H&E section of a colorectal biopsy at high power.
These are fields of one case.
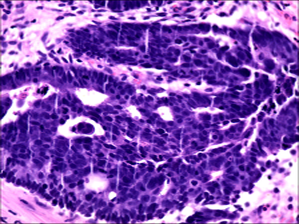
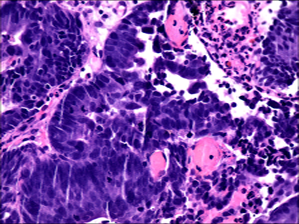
Diagnosis: colorectal adenocarcinoma.